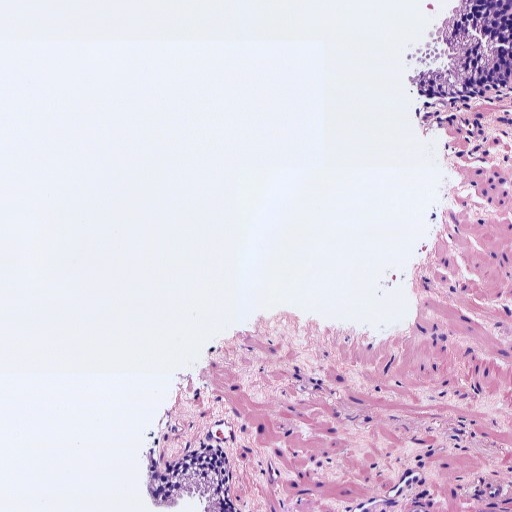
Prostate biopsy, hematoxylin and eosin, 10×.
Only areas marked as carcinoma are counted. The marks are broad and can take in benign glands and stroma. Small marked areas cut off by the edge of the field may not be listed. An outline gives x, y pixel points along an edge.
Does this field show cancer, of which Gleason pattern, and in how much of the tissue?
No carcinoma. Benign prostate.